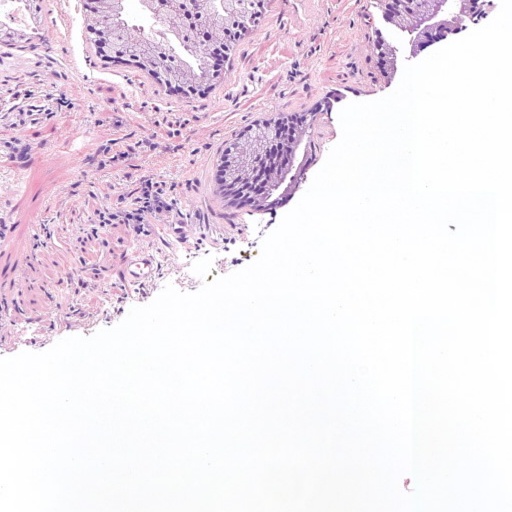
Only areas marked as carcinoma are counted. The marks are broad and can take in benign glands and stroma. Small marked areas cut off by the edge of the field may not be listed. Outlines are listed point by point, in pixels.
Prostate tissue from a needle core, H&E.
Adenocarcinoma, Gleason pattern 3 in under 5% of the tissue.
Pattern 3:
(11, 0) (11, 9) (0, 18) (0, 51) (41, 50) (43, 52) (37, 58) (58, 43) (60, 21) (52, 0)